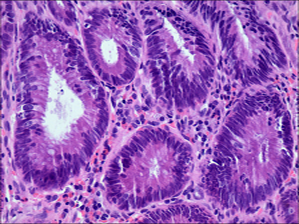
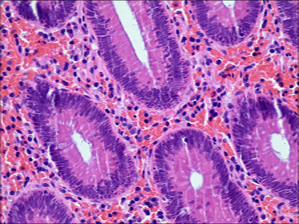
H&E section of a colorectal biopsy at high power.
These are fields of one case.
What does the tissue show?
Low-grade dysplasia (intraepithelial neoplasia).